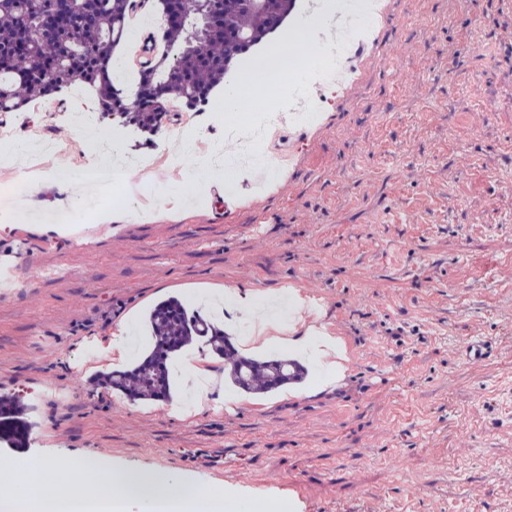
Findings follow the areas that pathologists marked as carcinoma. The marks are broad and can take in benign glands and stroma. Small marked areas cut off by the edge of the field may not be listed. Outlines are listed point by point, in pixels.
Prostate tissue from a needle core, H&E.
Prostatic adenocarcinoma, Gleason pattern 4 in about 20% of the tissue.
Cribriform pattern: absent.
Pattern 4:
(0, 395) (0, 442) (6, 444) (17, 453) (29, 451) (33, 430) (28, 422) (41, 416) (27, 418) (23, 415) (35, 411) (39, 406) (24, 403) (18, 393)
(0, 129) (88, 82) (138, 147) (200, 122) (218, 75) (306, 0) (0, 0)
(88, 377) (95, 396) (94, 402) (101, 402) (100, 394) (105, 389) (113, 387) (135, 401) (162, 400) (172, 405) (174, 392) (167, 358) (179, 347) (192, 344) (193, 335) (196, 333) (211, 336) (214, 350) (225, 360) (233, 381) (245, 392) (261, 393) (261, 396) (283, 386) (299, 385) (306, 380) (307, 370) (301, 364) (291, 361) (262, 364) (255, 360) (244, 359) (233, 349) (226, 335) (207, 323) (195, 309) (190, 311) (188, 319) (181, 304) (169, 298) (158, 304) (149, 315) (149, 325) (155, 336) (155, 342) (147, 360) (138, 369) (117, 374) (94, 372)